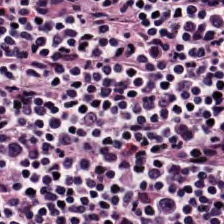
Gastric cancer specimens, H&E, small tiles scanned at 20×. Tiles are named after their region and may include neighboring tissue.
Lymphocyte aggregate.
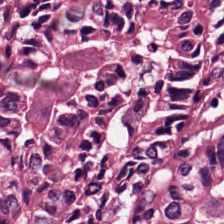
Tumor epithelium.